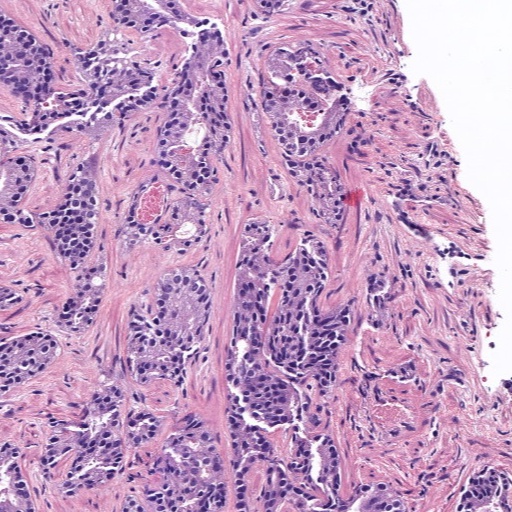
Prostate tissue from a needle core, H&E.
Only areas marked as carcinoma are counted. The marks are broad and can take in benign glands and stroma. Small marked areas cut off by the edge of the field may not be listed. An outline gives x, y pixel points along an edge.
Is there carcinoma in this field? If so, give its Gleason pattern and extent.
Yes: adenocarcinoma of the prostate, Gleason pattern 4.
Pattern 4 in about 75% of the tissue.
Pattern 4:
0,8 0,511 511,511 493,456 410,492 343,455 360,99 308,0